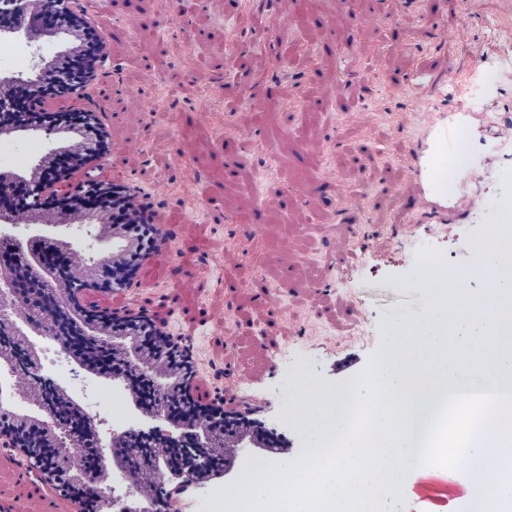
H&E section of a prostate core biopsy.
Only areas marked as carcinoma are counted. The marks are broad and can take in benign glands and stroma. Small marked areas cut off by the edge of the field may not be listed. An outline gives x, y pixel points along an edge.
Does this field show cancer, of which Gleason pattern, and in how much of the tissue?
Benign prostatic tissue; no carcinoma.